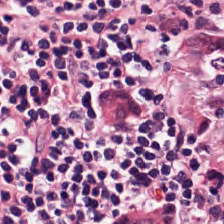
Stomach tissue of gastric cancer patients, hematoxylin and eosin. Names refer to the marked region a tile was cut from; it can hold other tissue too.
Tissue class: lymphocyte aggregate.
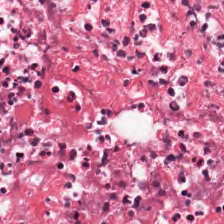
Tissue class: debris.
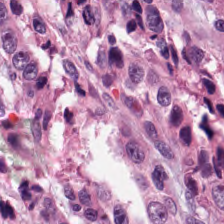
Tissue class: tumor epithelium.
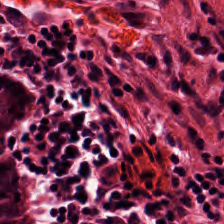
Tissue class: lymphocyte aggregate.